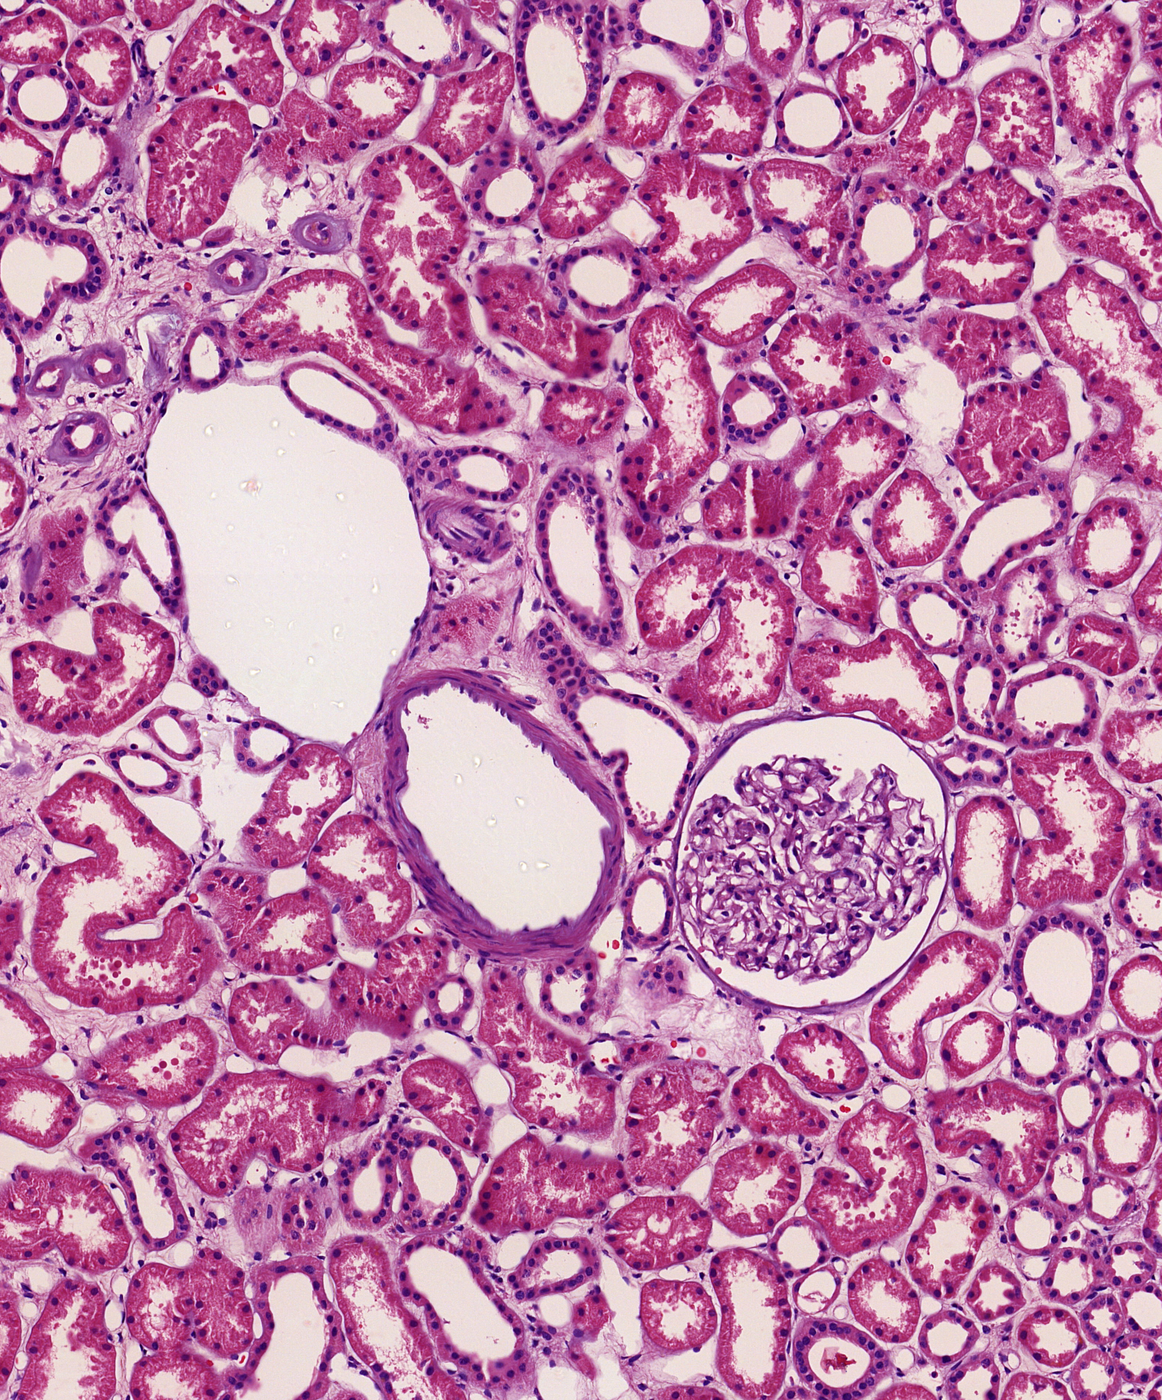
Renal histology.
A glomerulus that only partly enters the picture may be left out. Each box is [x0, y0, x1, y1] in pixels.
One normal glomerulus.
Normal:
- [670, 707, 968, 1033]